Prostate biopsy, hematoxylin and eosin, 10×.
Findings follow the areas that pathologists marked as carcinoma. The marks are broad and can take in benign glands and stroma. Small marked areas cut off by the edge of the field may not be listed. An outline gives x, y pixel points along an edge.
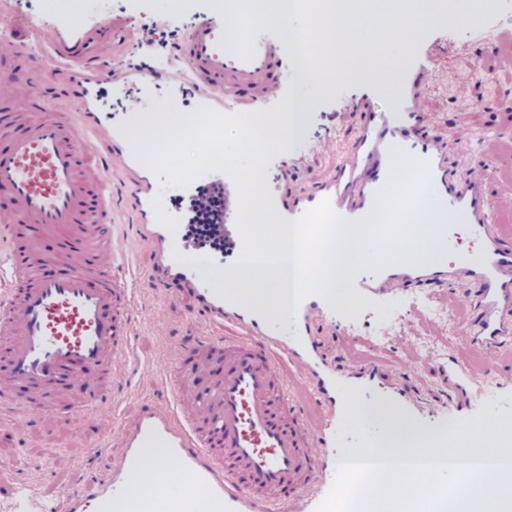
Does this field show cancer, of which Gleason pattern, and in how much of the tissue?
No carcinoma. Benign prostate.